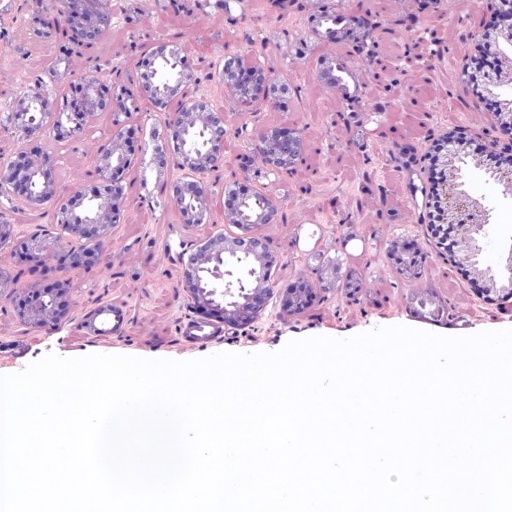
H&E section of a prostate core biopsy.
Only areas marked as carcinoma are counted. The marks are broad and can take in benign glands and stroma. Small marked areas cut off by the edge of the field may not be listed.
Diagnosis: prostatic adenocarcinoma
Gleason pattern 3: about 80% of the tissue